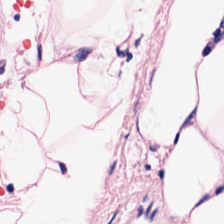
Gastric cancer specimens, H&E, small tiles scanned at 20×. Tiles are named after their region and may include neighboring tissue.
Tissue type: adipose tissue.
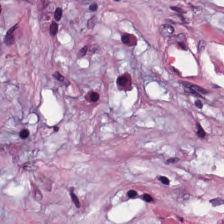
Tissue type: stroma.
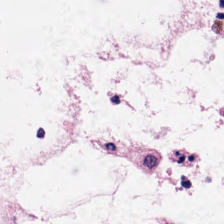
Tissue type: mucin.
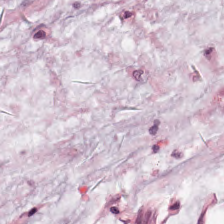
Tissue type: mucin.